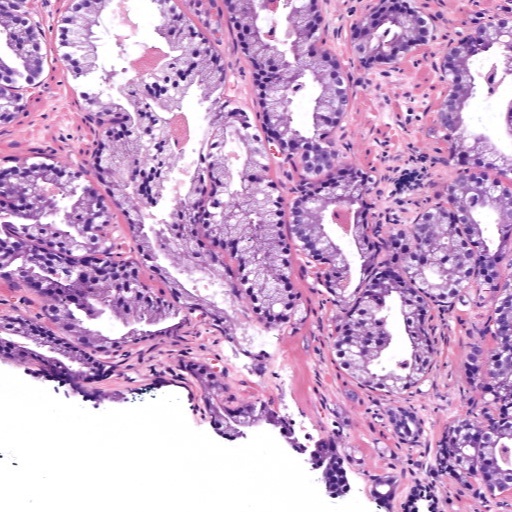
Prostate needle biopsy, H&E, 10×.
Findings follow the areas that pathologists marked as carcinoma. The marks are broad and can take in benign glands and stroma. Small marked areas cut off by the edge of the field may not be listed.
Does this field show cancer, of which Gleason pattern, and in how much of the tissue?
Yes: adenocarcinoma, Gleason pattern 3.
Pattern 3 in about 5% of the tissue.